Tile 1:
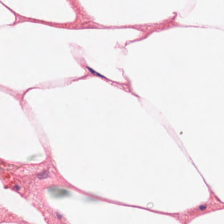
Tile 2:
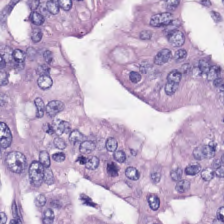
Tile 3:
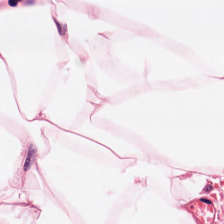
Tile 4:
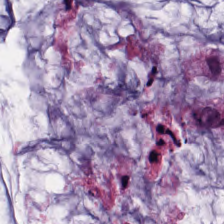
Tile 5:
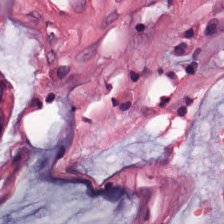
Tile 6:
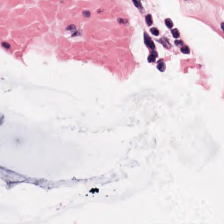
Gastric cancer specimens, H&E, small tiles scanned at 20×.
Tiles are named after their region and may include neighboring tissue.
Tile 1: adipose tissue.
Tile 2: tumor epithelium.
Tile 3: adipose tissue.
Tile 4: mucus.
Tile 5: mucus.
Tile 6: mucus.